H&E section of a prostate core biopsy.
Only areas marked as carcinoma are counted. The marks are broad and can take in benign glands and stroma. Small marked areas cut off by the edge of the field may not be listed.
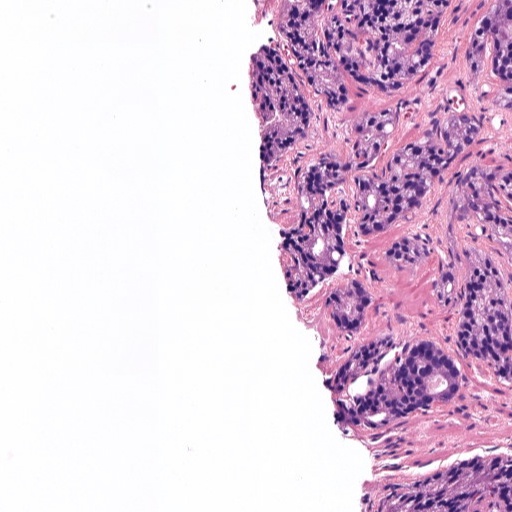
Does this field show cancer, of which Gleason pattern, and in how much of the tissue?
Yes: adenocarcinoma of the prostate, Gleason pattern 4.
Pattern 4 in nearly all of the tissue.
Cribriform glands are present.